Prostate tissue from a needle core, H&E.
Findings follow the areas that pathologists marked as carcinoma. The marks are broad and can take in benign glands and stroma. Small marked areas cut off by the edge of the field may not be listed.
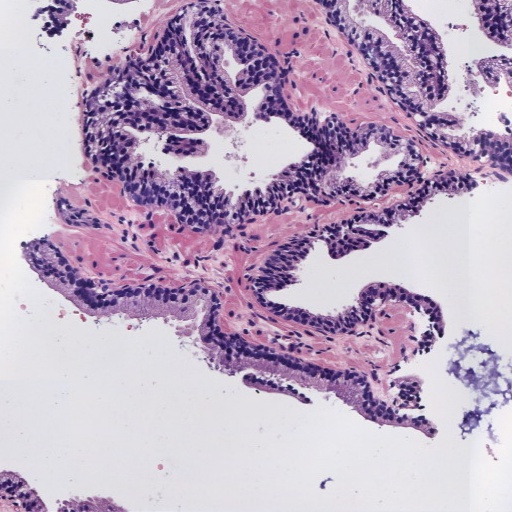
Benign prostatic tissue; no carcinoma.